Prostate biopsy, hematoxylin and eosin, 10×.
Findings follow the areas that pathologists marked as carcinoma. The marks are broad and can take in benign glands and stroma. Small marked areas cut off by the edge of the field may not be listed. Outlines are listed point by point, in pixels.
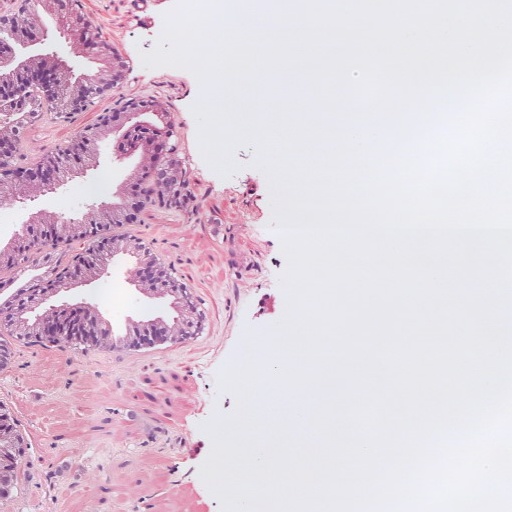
Adenocarcinoma of the prostate, Gleason pattern 3 in about 55% of the tissue.
Pattern 3:
1,397 0,397 0,502 8,495 8,493 11,490 11,486 16,479 18,466 20,463 21,457 20,455 22,454 22,432 20,427 19,418 5,404
26,0 0,17 0,211 21,211 0,240 0,375 6,338 112,355 189,348 209,334 211,306 137,227 142,213 177,221 195,207 174,112 152,94 120,98 35,165 17,165 27,129 77,121 134,71 66,0